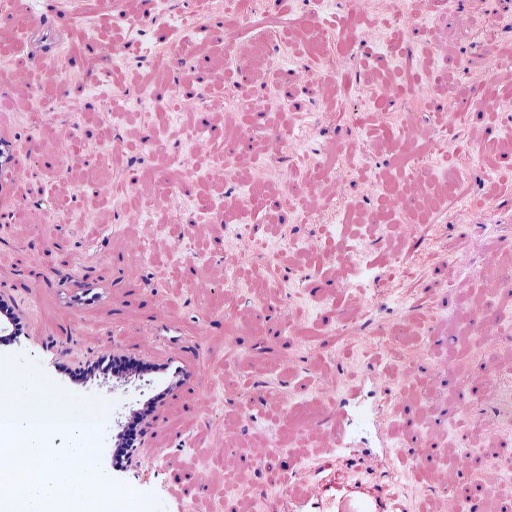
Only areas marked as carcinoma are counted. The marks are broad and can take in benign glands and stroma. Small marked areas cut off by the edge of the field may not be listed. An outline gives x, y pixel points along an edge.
Prostate tissue from a needle core, H&E.
No carcinoma. Benign prostate.